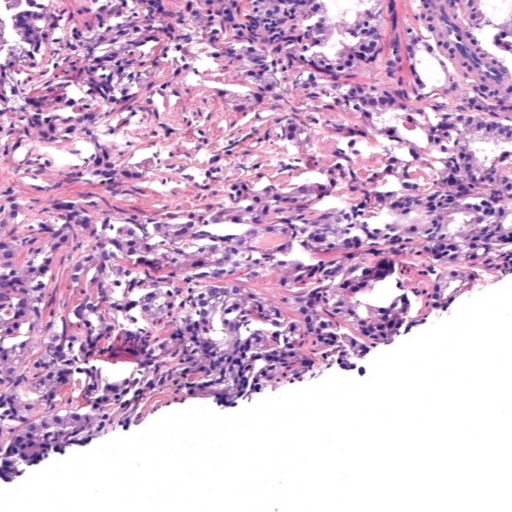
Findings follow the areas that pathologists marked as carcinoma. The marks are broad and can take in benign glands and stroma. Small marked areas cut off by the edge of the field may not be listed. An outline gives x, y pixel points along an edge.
Prostate tissue from a needle core, H&E.
Prostatic adenocarcinoma, Gleason pattern 4 in under 5% of the tissue.
Pattern 4:
460,0 462,35 482,51 494,71 511,88 511,11 506,17 491,17 483,9 483,0